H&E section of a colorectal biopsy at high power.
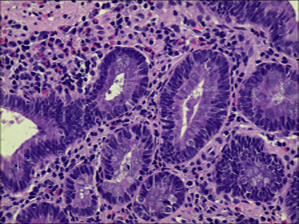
Impression: low-grade dysplasia (intraepithelial neoplasia).